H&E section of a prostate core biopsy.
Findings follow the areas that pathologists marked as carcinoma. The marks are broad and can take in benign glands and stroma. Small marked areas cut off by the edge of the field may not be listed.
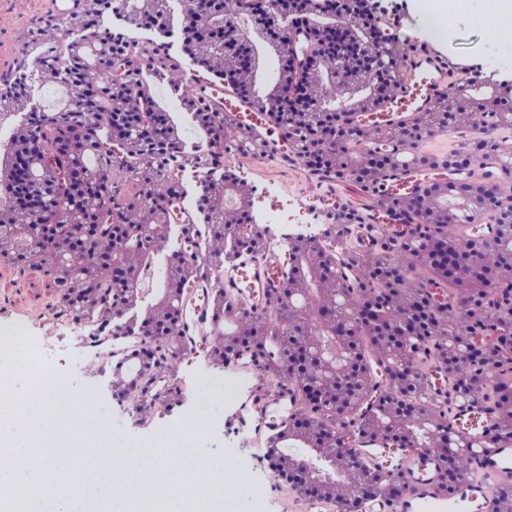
Adenocarcinoma of the prostate, Gleason pattern 4 in nearly all of the tissue.
No cribriform glands.